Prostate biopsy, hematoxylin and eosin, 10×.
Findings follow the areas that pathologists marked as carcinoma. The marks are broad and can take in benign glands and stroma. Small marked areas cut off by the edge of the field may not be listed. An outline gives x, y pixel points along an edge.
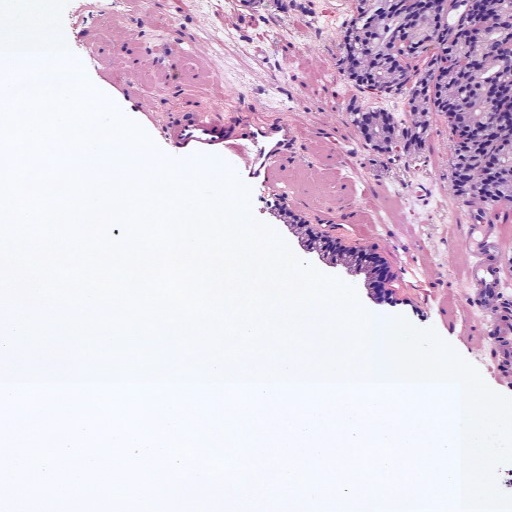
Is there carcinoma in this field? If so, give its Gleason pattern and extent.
Yes: adenocarcinoma, Gleason pattern 4.
Pattern 4 in nearly all of the tissue.
Pattern 4:
75,0 73,45 167,146 222,147 305,255 438,322 511,393 511,0